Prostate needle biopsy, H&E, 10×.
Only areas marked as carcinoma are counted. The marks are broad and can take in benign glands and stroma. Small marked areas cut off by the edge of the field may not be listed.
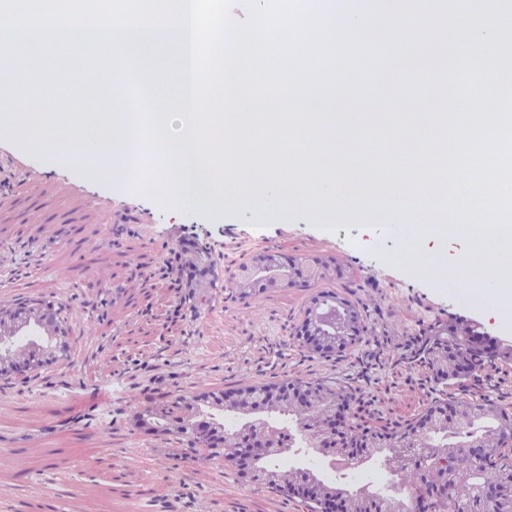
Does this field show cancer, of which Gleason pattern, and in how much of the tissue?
Yes: prostatic adenocarcinoma, Gleason patterns 4 and 3.
Pattern 4 in about 40% and pattern 3 in under 5% of the tissue.
Cribriform pattern: absent.